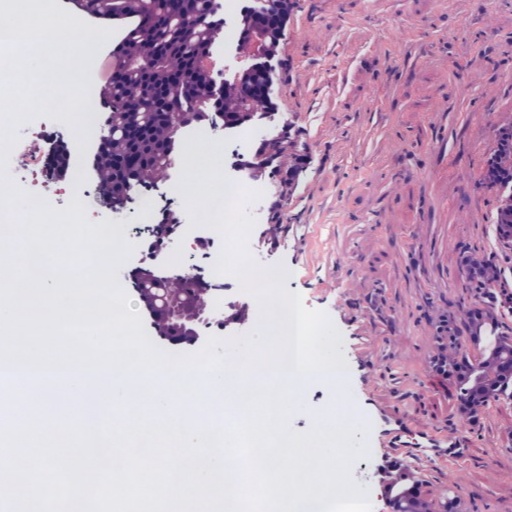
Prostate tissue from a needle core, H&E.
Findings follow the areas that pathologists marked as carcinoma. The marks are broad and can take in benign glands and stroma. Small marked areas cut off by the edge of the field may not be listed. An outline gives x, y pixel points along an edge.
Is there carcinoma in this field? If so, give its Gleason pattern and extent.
Yes: adenocarcinoma, Gleason pattern 4.
Pattern 4 in about 25% of the tissue.
There is a cribriform component.
Pattern 4:
(98, 208) (144, 189) (164, 146) (192, 125) (232, 131) (255, 122) (270, 99) (272, 37) (295, 0) (239, 0) (229, 61) (216, 59) (216, 44) (230, 27) (225, 0) (70, 0) (83, 12) (137, 21) (106, 81) (96, 145)
(379, 482) (379, 511) (471, 510) (463, 509) (468, 494) (446, 486) (437, 486) (433, 493) (423, 473) (410, 463) (393, 464)
(511, 112) (495, 135) (490, 153) (497, 199) (491, 213) (492, 246) (466, 249) (463, 276) (473, 306) (463, 309) (459, 320) (466, 376) (455, 408) (477, 443) (484, 436) (486, 407) (505, 400) (511, 413)